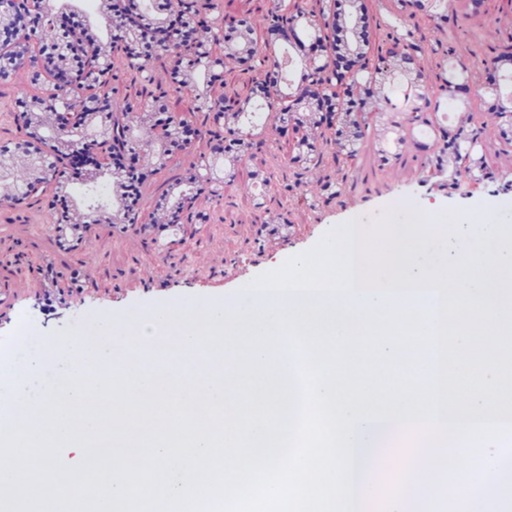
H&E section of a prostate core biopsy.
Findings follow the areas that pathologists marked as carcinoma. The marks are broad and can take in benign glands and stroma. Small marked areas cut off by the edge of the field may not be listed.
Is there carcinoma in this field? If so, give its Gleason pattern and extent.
Yes: prostatic adenocarcinoma, Gleason pattern 4.
Pattern 4 in about 85% of the tissue.